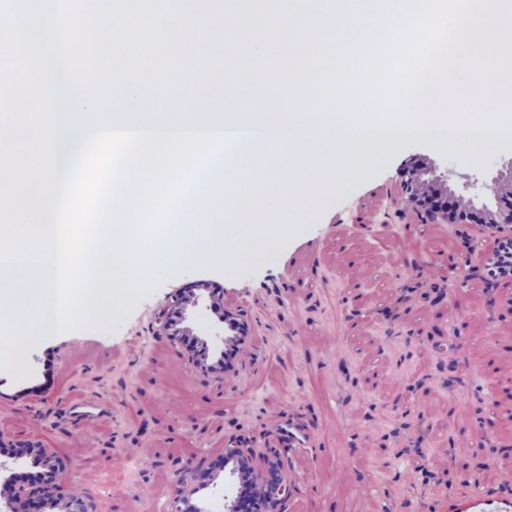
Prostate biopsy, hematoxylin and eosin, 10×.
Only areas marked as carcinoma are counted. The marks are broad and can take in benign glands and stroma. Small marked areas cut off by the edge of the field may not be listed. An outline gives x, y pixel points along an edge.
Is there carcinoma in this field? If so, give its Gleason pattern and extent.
Benign prostatic tissue; no carcinoma.